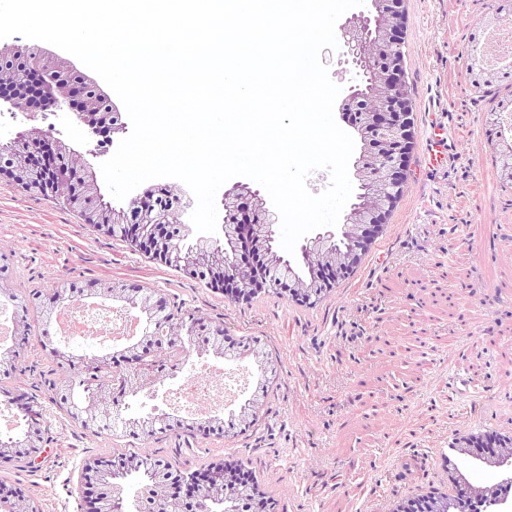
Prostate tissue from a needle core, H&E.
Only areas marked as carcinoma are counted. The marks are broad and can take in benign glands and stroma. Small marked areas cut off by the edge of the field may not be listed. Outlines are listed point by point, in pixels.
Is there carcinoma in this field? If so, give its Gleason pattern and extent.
Yes: adenocarcinoma of the prostate, Gleason pattern 3.
Pattern 3 in about 30% of the tissue.
Pattern 3:
(0, 232) (0, 511) (51, 511) (39, 493) (50, 439) (231, 445) (284, 411) (298, 367) (285, 335) (151, 274) (78, 265) (22, 280)
(479, 0) (453, 26) (448, 73) (480, 176) (511, 212) (511, 0)